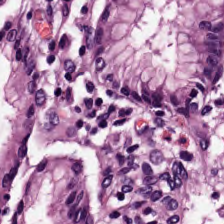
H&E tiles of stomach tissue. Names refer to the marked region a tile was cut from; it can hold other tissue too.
Region of normal gastric mucosa.
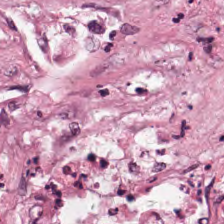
Region of stroma.
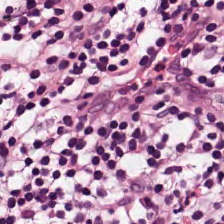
Region of lymphocyte aggregate.
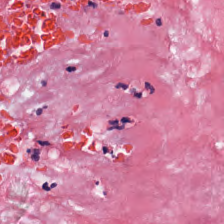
Region of debris.